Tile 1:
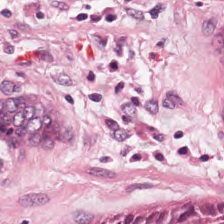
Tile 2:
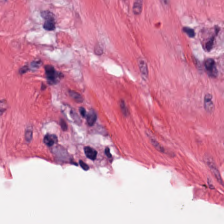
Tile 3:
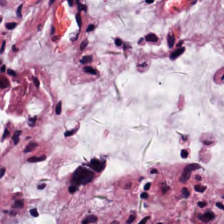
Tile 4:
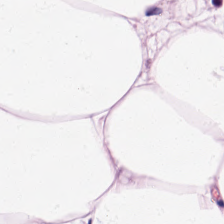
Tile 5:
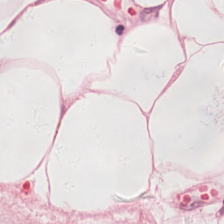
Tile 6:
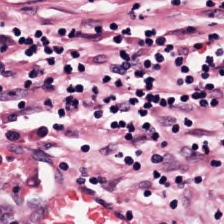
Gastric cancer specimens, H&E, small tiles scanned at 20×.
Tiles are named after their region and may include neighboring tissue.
Tile 1: stroma.
Tile 2: smooth muscle.
Tile 3: mucin.
Tile 4: adipose tissue.
Tile 5: adipose tissue.
Tile 6: lymphocyte aggregate.